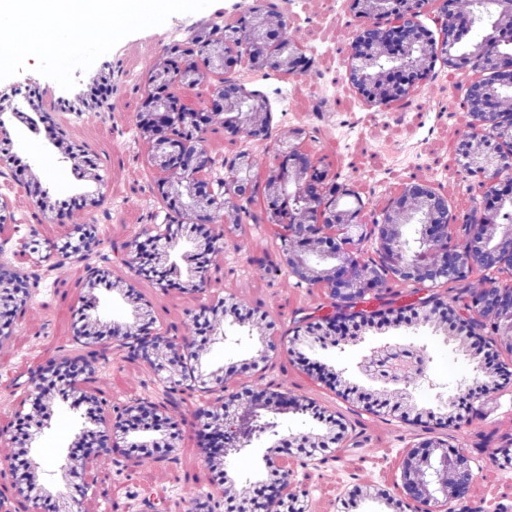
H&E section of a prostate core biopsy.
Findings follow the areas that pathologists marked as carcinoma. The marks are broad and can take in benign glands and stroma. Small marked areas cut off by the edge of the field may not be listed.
Prostatic adenocarcinoma, Gleason pattern 3 in about 30% and pattern 4 in about 10% of the tissue.